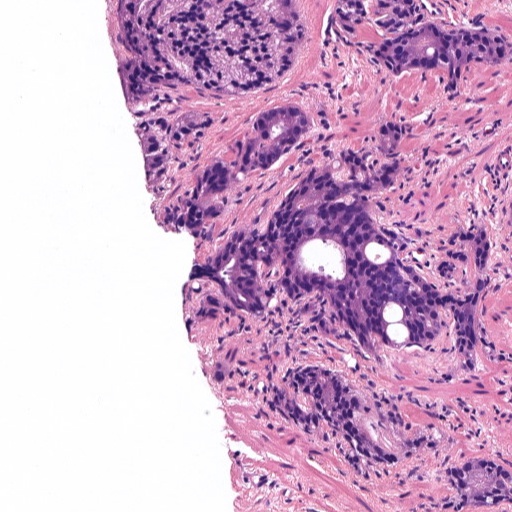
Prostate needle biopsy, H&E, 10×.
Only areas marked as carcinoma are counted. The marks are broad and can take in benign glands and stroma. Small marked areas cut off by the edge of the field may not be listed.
Diagnosis: adenocarcinoma of the prostate
Gleason pattern 4: nearly all of the tissue
There is a cribriform component.